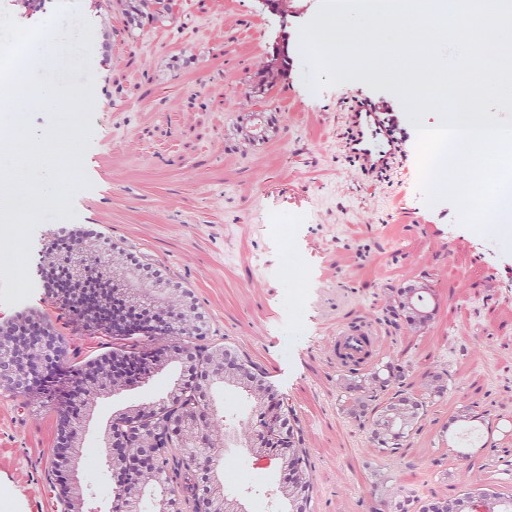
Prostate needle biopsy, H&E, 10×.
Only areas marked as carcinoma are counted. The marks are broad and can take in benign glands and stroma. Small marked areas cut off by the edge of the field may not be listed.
Adenocarcinoma, Gleason pattern 4 in about 30% and pattern 3 in under 5% of the tissue.
Cribriform glands are present.